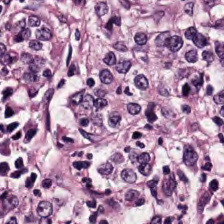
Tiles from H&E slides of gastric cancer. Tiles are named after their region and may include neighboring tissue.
Tissue class: tumor epithelium.
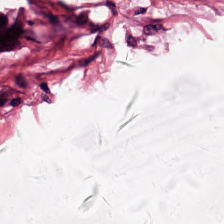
Tissue class: mucus.
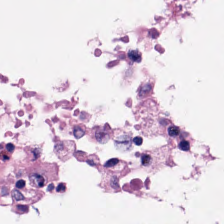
Tissue class: debris.
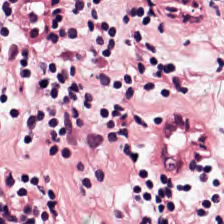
Tissue class: lymphocyte aggregate.